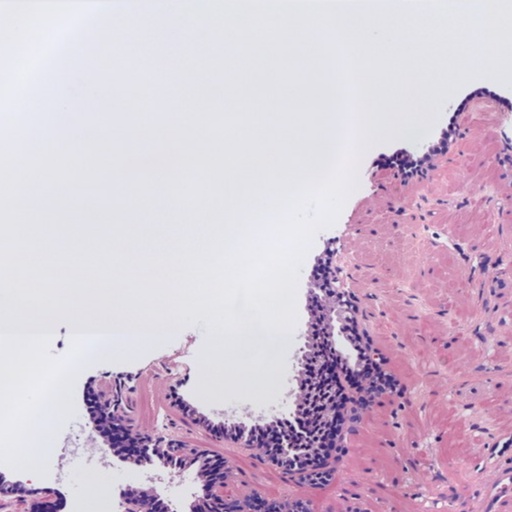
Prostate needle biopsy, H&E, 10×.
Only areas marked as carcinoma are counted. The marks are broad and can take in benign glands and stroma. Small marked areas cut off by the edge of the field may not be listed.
No carcinoma. Benign prostate.